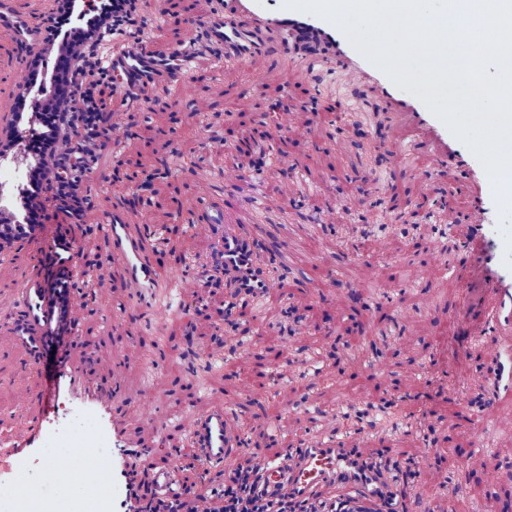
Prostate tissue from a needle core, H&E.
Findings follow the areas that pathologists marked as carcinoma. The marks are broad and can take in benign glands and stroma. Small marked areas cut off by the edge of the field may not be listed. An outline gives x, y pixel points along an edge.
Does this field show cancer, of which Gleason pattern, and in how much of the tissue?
No carcinoma. Benign prostate.